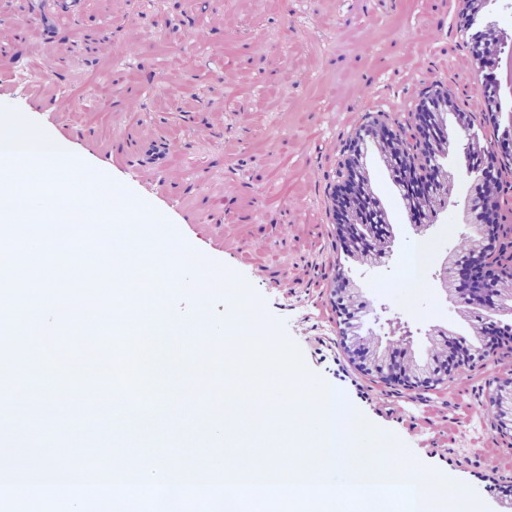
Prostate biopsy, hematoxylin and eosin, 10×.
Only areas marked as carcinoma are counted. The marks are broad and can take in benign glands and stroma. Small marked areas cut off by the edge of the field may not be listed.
No carcinoma. Benign prostate.